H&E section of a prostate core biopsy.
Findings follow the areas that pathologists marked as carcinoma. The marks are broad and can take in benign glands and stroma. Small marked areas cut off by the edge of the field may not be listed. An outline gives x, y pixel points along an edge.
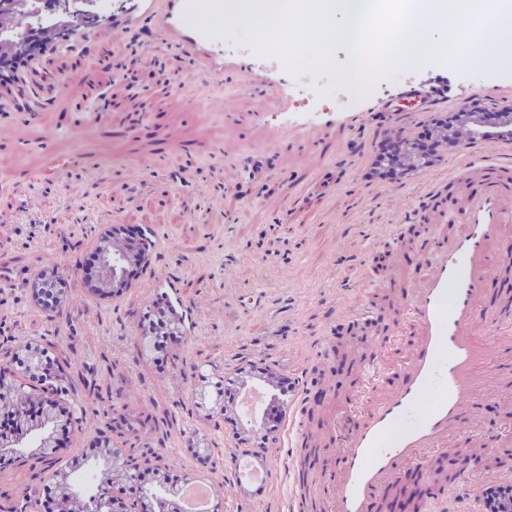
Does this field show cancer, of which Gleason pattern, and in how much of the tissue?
Yes: prostatic adenocarcinoma, Gleason patterns 4 and 3.
Pattern 4 in about 10% and pattern 3 in under 5% of the tissue.
Cribriform pattern: absent.
Pattern 4:
40,341 25,341 0,358 0,471 21,460 48,460 81,431 69,373
6,507 6,511 220,511 221,498 213,479 174,470 151,457 129,460 123,443 100,431 89,438 84,449
197,361 189,373 191,409 198,425 186,430 184,451 196,466 213,466 219,456 209,426 217,421 227,426 232,434 233,487 241,499 251,502 263,496 269,485 270,447 289,418 290,399 301,386 292,377 264,366 235,370 223,380 213,363
Pattern 3:
153,232 133,226 115,226 103,231 82,263 78,282 67,287 53,269 46,267 35,277 31,295 24,299 32,299 40,312 57,319 65,307 68,291 77,285 85,294 99,298 119,295 142,274 155,248